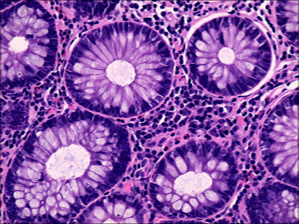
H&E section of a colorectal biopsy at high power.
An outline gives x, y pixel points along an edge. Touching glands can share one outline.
Epithelium:
(37, 0) (0, 0) (0, 133) (28, 125) (29, 87) (54, 65) (53, 18)
(124, 126) (77, 109) (33, 130) (5, 181) (10, 223) (142, 223) (146, 211) (128, 195) (100, 198) (73, 218) (123, 174) (130, 160)
(148, 27) (114, 23) (80, 38) (67, 64) (66, 82) (81, 105) (131, 116) (166, 94) (172, 62) (162, 38)
(71, 0) (81, 15) (88, 15) (89, 17) (94, 15) (103, 17) (118, 2) (118, 0)
(214, 142) (190, 141) (156, 165) (148, 187) (154, 205) (168, 217) (206, 217) (231, 196) (238, 178) (236, 165)
(219, 17) (192, 35) (187, 62) (195, 78) (211, 92) (238, 95) (265, 75) (270, 49) (263, 33) (250, 20)
(246, 200) (252, 223) (298, 223) (298, 189) (278, 182) (269, 182) (258, 195)
(286, 97) (269, 113) (265, 127) (262, 129) (260, 145) (266, 166) (271, 173) (285, 182) (298, 186) (298, 92)
(277, 0) (277, 21) (280, 28) (291, 41) (298, 44) (298, 0)
This is low-grade dysplasia (intraepithelial neoplasia).